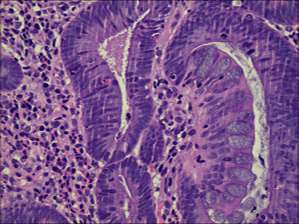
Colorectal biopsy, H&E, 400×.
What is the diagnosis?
Low-grade dysplasia (intraepithelial neoplasia).